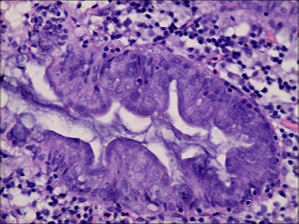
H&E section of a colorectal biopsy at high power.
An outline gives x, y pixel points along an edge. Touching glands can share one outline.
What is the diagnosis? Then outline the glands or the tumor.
Serrated adenoma.
Glands:
52,59 46,70 51,89 82,116 101,116 114,101 140,114 161,115 168,106 168,85 174,81 179,114 188,125 234,124 248,136 247,146 227,150 227,182 216,175 204,154 183,159 183,176 174,179 136,140 111,141 106,148 108,163 102,165 94,161 88,143 46,130 39,146 49,161 48,174 58,179 67,195 80,201 96,195 138,209 152,203 174,212 199,212 214,205 231,210 244,202 265,200 278,186 276,135 270,120 248,93 218,77 205,63 170,52 139,48 111,52 85,44 70,44
239,0 238,5 251,10 263,27 298,27 298,0